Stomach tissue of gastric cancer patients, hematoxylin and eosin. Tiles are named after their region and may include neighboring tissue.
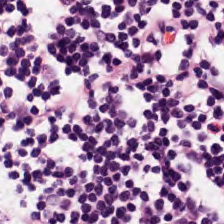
Lymphocyte aggregate.
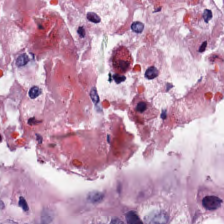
Debris.
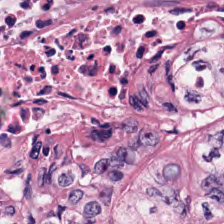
Tumor epithelium.
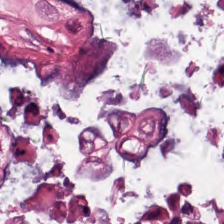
Debris.
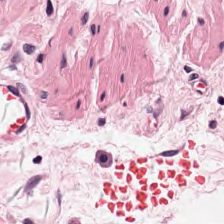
Smooth muscle.
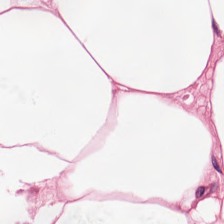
Adipose tissue.
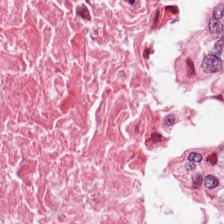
Debris.
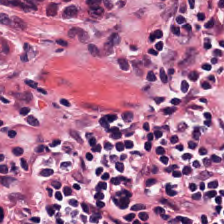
Lymphocyte aggregate.